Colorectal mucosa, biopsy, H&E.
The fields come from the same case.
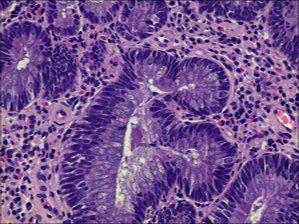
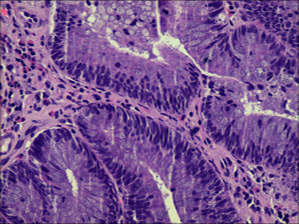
Diagnosis: low-grade dysplasia (intraepithelial neoplasia).